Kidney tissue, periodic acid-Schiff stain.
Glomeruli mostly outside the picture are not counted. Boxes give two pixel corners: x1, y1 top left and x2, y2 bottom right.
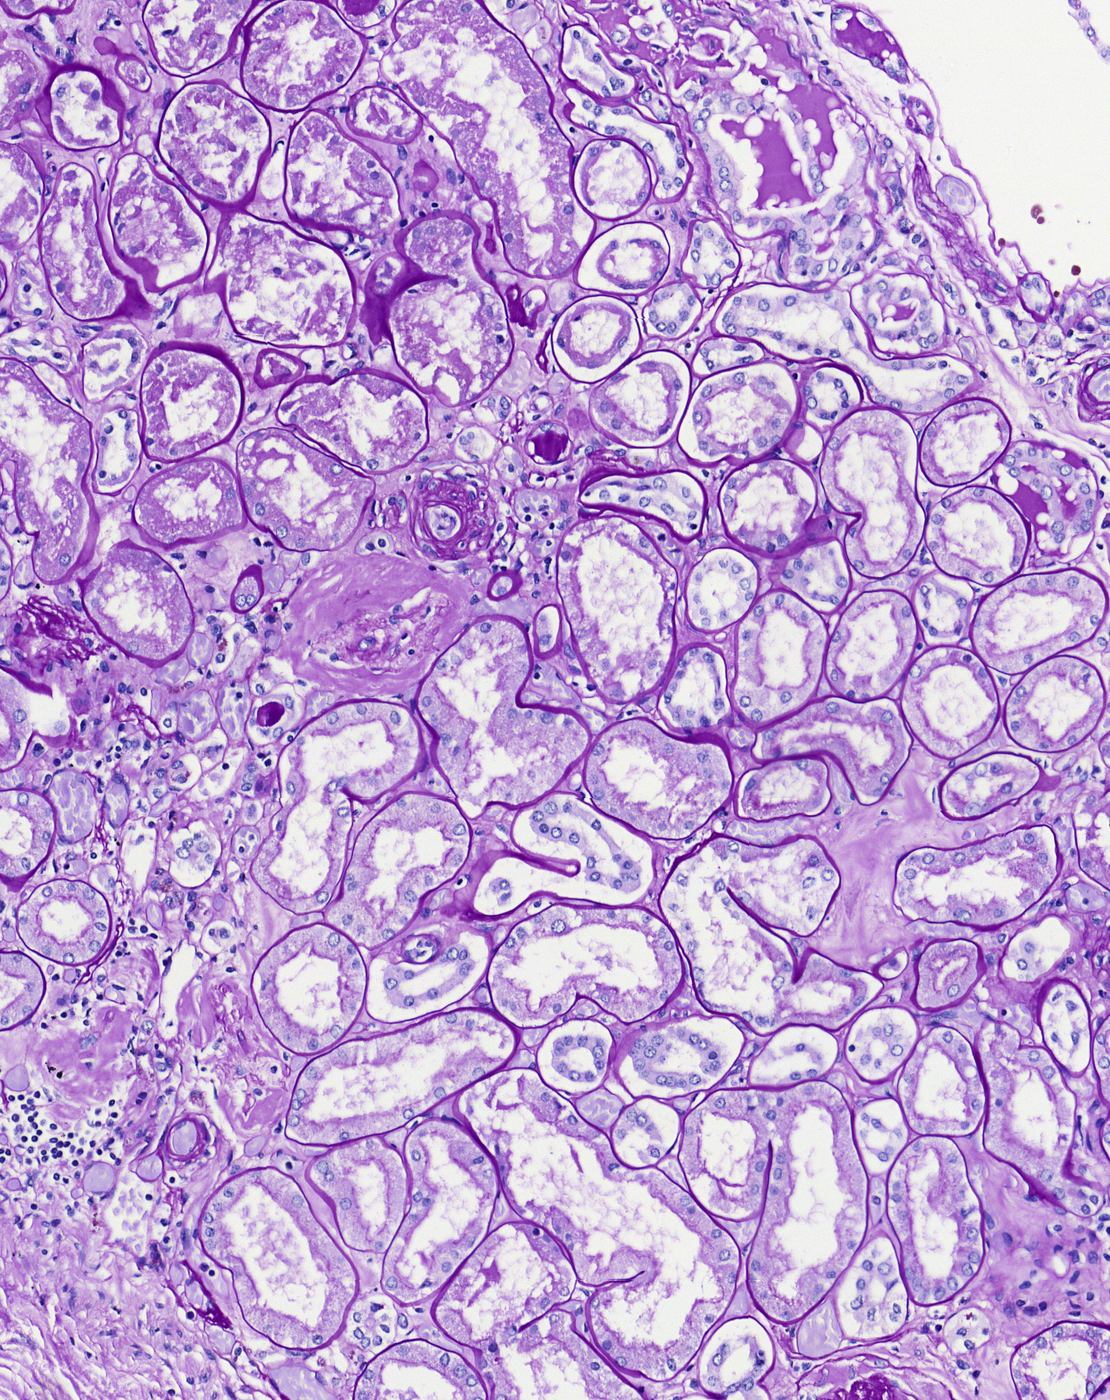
Sclerosed glomerulus: x1=265 y1=548 x2=461 y2=692
One sclerosed glomerulus.